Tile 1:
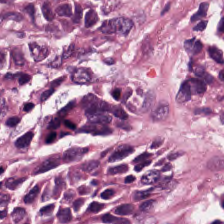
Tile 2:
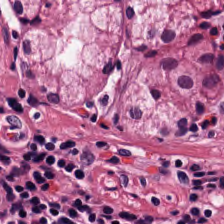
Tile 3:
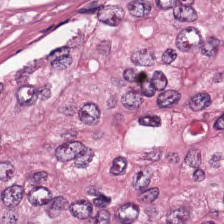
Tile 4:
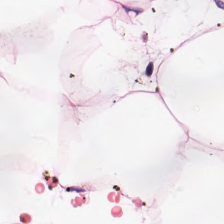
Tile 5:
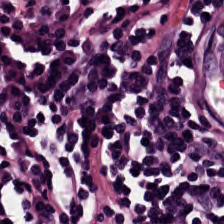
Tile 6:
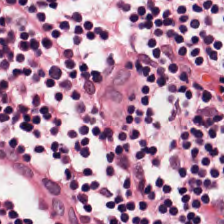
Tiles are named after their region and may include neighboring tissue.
Gastric cancer specimens, H&E, small tiles scanned at 20×.
Tile 1: tumor epithelium.
Tile 2: normal gastric mucosa.
Tile 3: tumor epithelium.
Tile 4: adipose tissue.
Tile 5: lymphocyte aggregate.
Tile 6: lymphocyte aggregate.